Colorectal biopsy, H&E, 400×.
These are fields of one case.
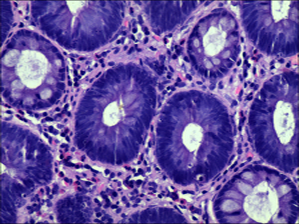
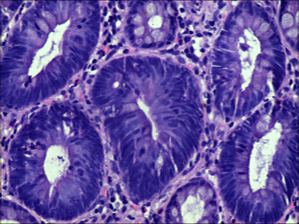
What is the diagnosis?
Low-grade dysplasia (intraepithelial neoplasia).